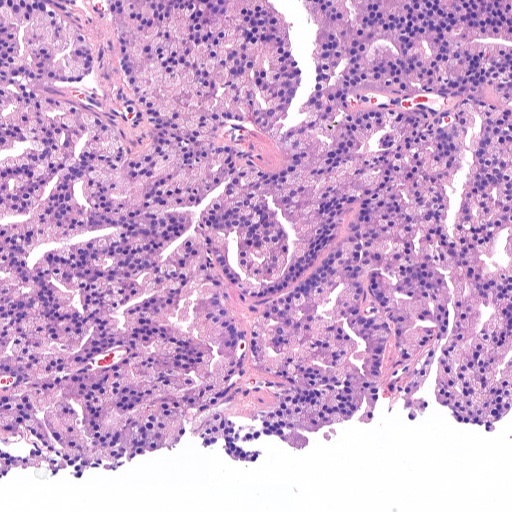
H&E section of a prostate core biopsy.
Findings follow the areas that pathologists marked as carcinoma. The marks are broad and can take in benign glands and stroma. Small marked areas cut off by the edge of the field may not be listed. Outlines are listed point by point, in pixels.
Adenocarcinoma of the prostate, Gleason pattern 4 in nearly all of the tissue.
No cribriform glands.
Pattern 4:
0,0 2,443 123,450 387,390 511,402 511,0 332,0 329,111 296,146 259,0